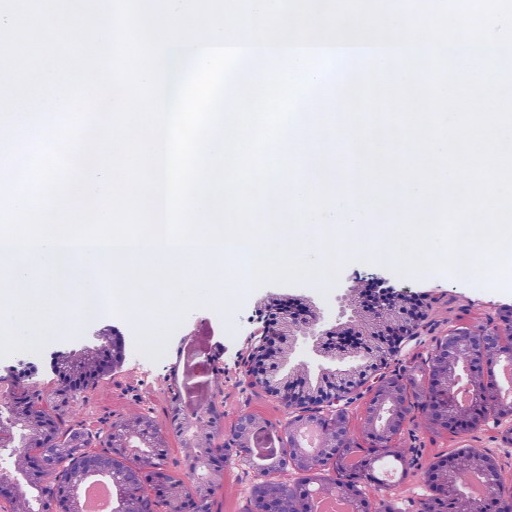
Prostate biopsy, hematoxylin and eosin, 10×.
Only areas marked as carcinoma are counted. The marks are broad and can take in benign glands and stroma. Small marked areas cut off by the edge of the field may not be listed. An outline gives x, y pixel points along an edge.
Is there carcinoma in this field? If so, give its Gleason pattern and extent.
Yes: adenocarcinoma, Gleason pattern 3.
Pattern 3 in about 90% of the tissue.
Pattern 3:
511,313 283,313 192,367 102,360 1,397 0,511 511,511